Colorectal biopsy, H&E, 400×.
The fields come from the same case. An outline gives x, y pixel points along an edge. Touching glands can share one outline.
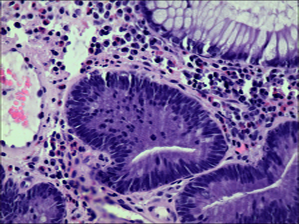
Glands in the picture above:
(0, 165) (0, 223) (60, 223) (64, 199) (54, 187) (42, 183) (21, 195) (11, 179) (2, 183) (4, 171)
(66, 102) (68, 124) (78, 136) (114, 156) (116, 165) (96, 178) (120, 193) (200, 172) (224, 154) (223, 136) (207, 113) (167, 85) (134, 76) (130, 82) (109, 74) (103, 79) (95, 70)
(139, 0) (151, 27) (181, 47) (186, 37) (188, 49) (200, 52) (208, 41) (208, 51) (223, 59) (298, 65) (298, 0)
(298, 122) (268, 132) (256, 167) (219, 168) (189, 183) (176, 200) (181, 223) (298, 223)
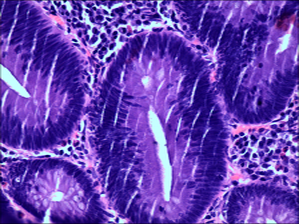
Glands in the picture above:
(0, 0) (0, 140) (49, 148) (79, 119) (83, 95) (91, 93) (82, 80) (87, 73) (32, 6)
(0, 191) (0, 223) (31, 223) (22, 217) (19, 210) (15, 210) (9, 205) (7, 199)
(5, 179) (7, 194) (39, 223) (101, 223) (105, 214) (111, 216) (100, 207) (86, 173) (64, 161) (21, 160)
(135, 36) (91, 107) (99, 179) (133, 223) (195, 223) (226, 174) (229, 129) (209, 89) (209, 62) (178, 36)
(174, 0) (202, 42) (219, 44) (217, 87) (226, 109) (243, 123) (269, 121) (298, 80) (298, 0)
(228, 199) (228, 223) (298, 223) (297, 190) (251, 184) (234, 188)
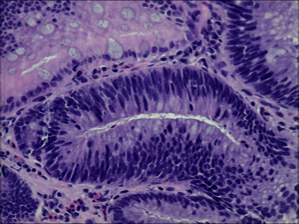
Glands in the picture above:
(0, 167) (0, 223) (31, 220) (37, 203) (30, 197) (25, 184) (4, 166)
(36, 104) (17, 121) (15, 137) (18, 146) (24, 153) (39, 159) (44, 112) (41, 105)
(52, 101) (50, 175) (191, 180) (192, 193) (124, 197) (110, 207) (115, 223) (261, 223) (231, 191) (239, 182) (271, 180) (288, 149) (205, 71) (153, 71)
(216, 0) (231, 20) (227, 37) (236, 71) (267, 101) (298, 107) (298, 0)
This is low-grade dysplasia (intraepithelial neoplasia).